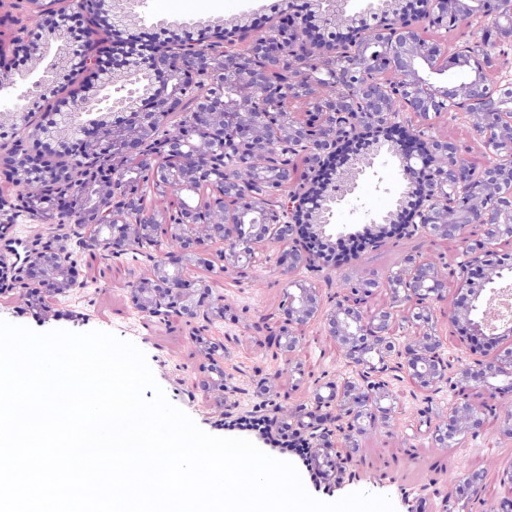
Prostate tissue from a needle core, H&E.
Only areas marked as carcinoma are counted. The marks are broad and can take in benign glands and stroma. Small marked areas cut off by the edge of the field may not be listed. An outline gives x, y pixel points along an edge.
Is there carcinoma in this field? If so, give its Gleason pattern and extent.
Yes: adenocarcinoma of the prostate, Gleason pattern 4.
Pattern 4 in about 65% of the tissue.
Pattern 4:
(511, 0) (432, 0) (417, 25) (367, 32) (338, 53) (309, 51) (294, 19) (226, 57) (188, 51) (136, 122) (90, 148) (16, 262) (16, 302) (74, 327) (144, 309) (199, 418) (271, 410) (325, 306) (305, 277) (292, 214) (299, 190) (363, 126) (393, 120) (421, 137) (454, 114) (463, 139) (428, 135) (435, 166) (410, 246) (392, 270) (347, 264) (335, 273) (326, 327) (337, 357) (276, 424) (314, 468) (346, 483) (372, 443) (401, 427) (405, 403) (440, 391) (442, 326) (477, 261) (511, 247) (511, 83) (484, 105) (469, 103) (511, 52)
(511, 342) (486, 364) (473, 357) (452, 373) (437, 436) (470, 450) (480, 467) (457, 475) (432, 511) (511, 511)